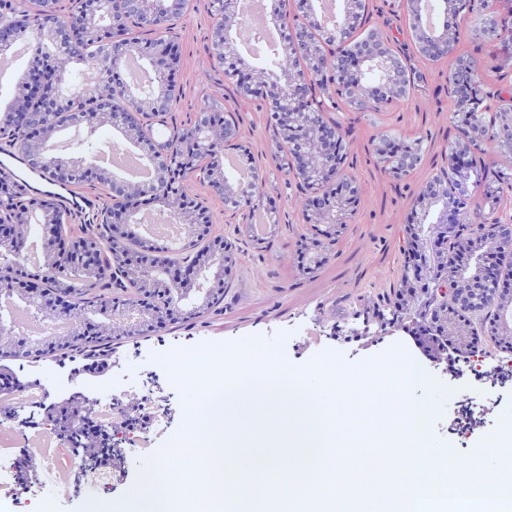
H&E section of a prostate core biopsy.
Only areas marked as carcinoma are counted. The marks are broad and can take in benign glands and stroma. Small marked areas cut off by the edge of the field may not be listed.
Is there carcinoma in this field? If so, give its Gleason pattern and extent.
Yes: prostatic adenocarcinoma, Gleason pattern 3.
Pattern 3 in nearly all of the tissue.